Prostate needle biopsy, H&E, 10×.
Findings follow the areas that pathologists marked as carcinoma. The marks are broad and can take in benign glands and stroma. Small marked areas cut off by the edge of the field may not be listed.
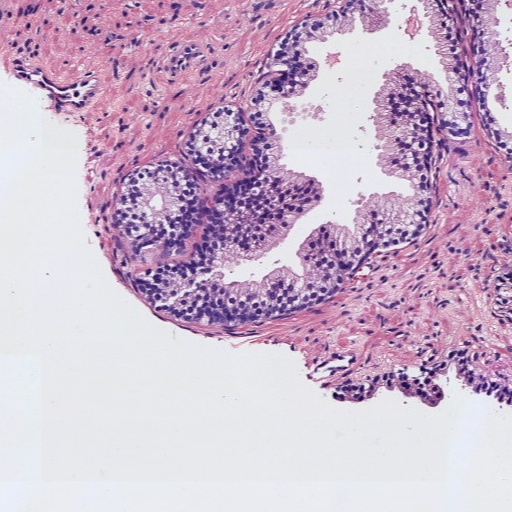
No carcinoma. Benign prostate.